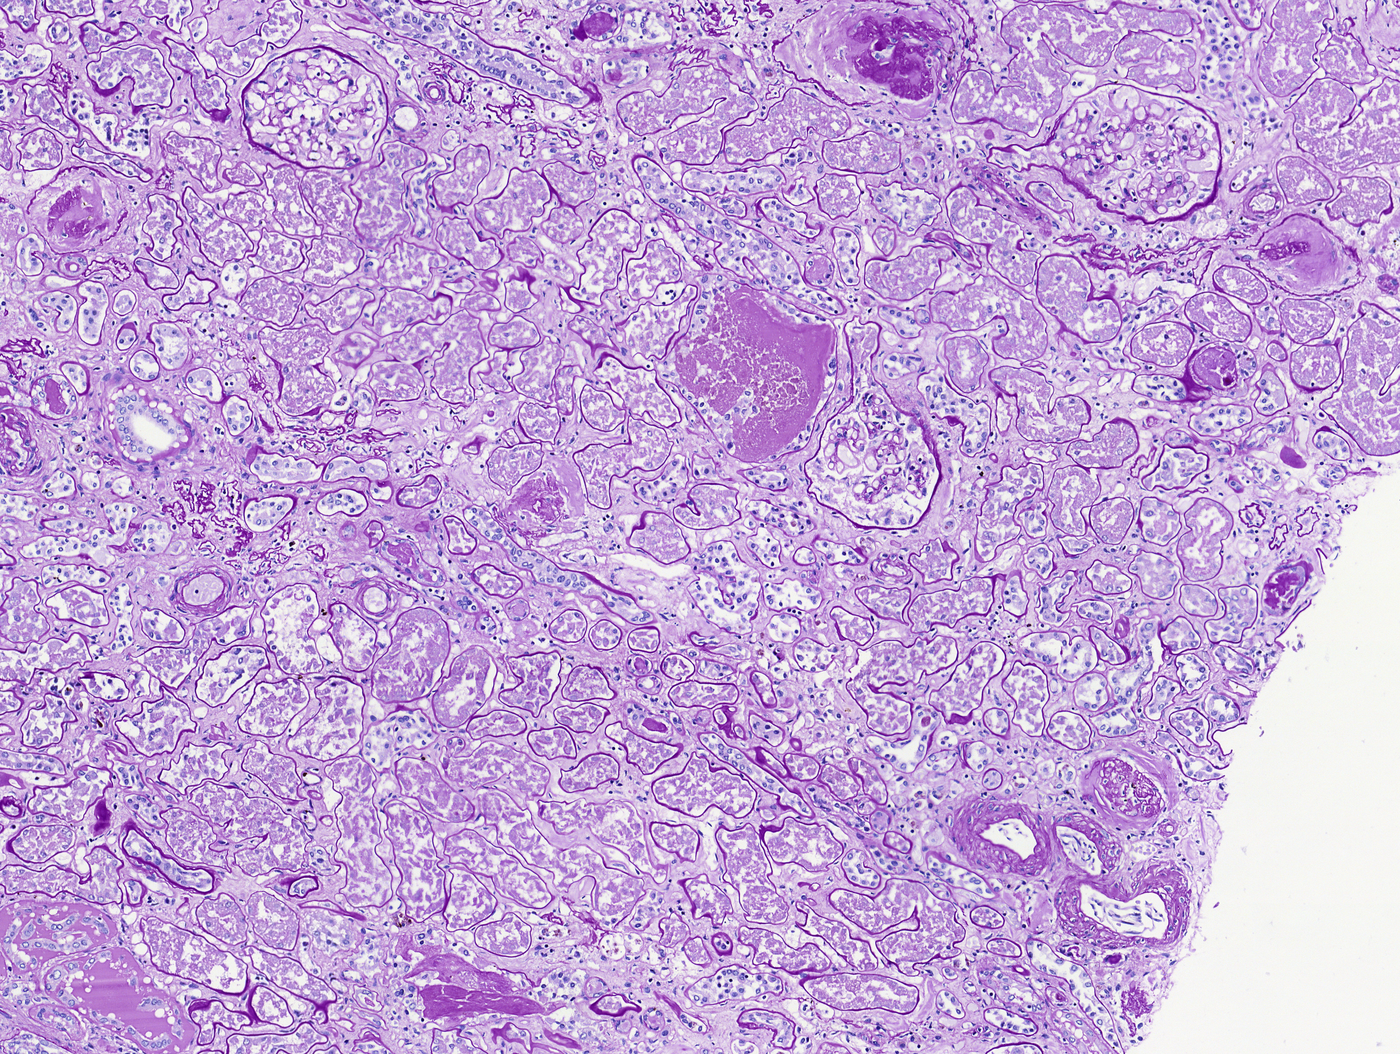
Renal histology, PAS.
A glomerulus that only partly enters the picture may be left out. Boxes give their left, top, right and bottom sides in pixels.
6 glomeruli: 3 normal and 3 sclerosed.
Normal:
- left=237, top=45, right=392, bottom=172
- left=802, top=373, right=939, bottom=533
- left=1045, top=82, right=1228, bottom=223
Sclerosed:
- left=24, top=168, right=125, bottom=254
- left=769, top=0, right=958, bottom=119 (cut by the edge)
- left=1260, top=217, right=1361, bottom=292